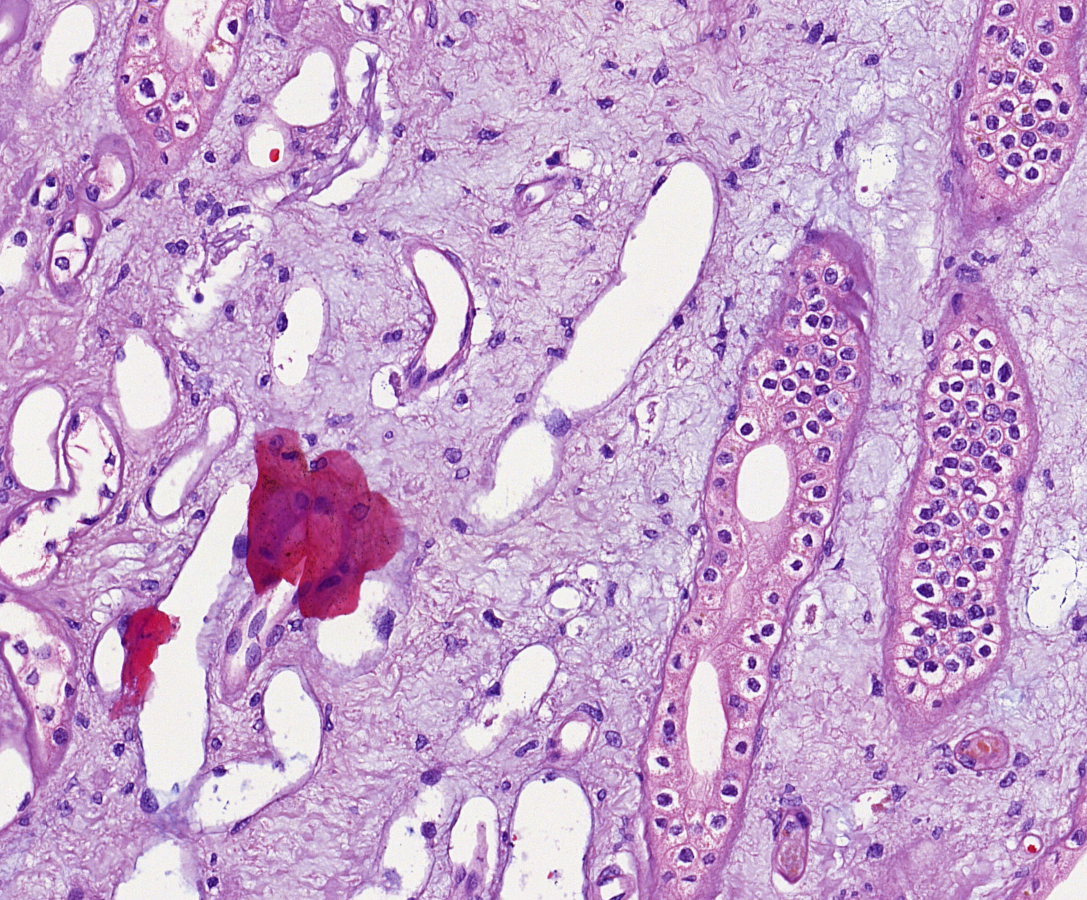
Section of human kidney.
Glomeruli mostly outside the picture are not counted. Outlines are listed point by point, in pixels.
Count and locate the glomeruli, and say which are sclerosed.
This field holds no glomerulus.